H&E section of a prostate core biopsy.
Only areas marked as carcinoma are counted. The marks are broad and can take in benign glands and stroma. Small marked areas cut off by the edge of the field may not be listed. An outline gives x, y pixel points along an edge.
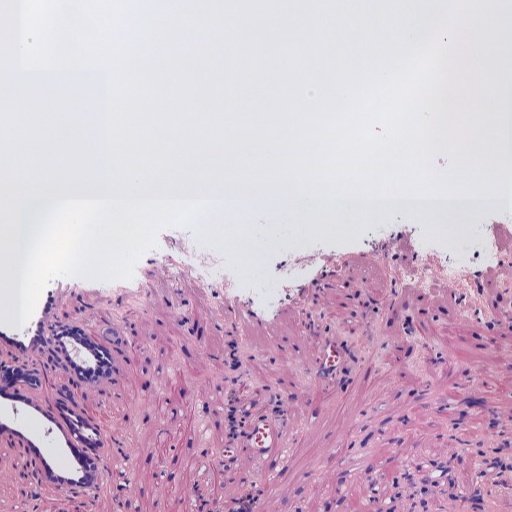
Benign prostatic tissue; no carcinoma.